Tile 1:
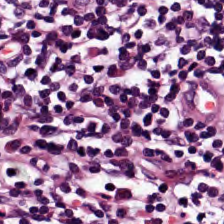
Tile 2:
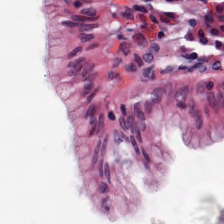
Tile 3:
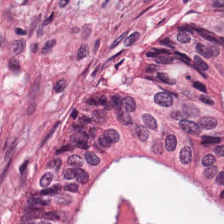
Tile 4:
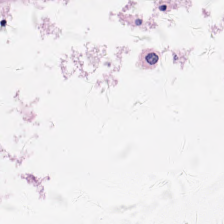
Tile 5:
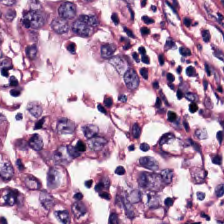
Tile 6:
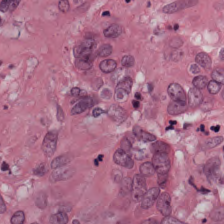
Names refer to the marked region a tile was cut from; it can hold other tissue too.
H&E tiles of stomach tissue.
Tile 1: lymphocyte aggregate.
Tile 2: normal gastric mucosa.
Tile 3: tumor epithelium.
Tile 4: mucin.
Tile 5: tumor epithelium.
Tile 6: tumor epithelium.